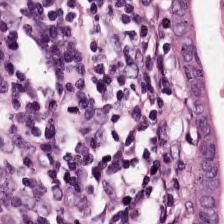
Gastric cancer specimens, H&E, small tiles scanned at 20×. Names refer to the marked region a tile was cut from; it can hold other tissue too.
Tissue type: normal gastric mucosa.
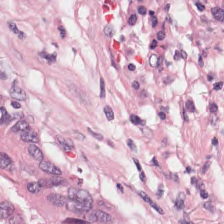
Tissue type: stroma.
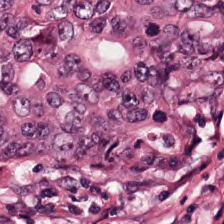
Tissue type: tumor epithelium.
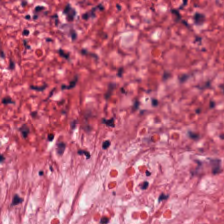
Tissue type: debris.